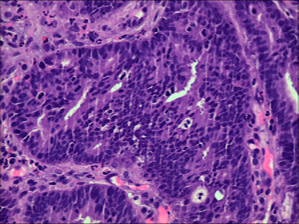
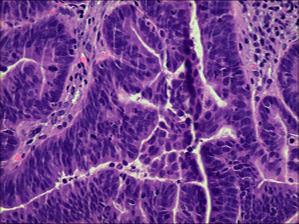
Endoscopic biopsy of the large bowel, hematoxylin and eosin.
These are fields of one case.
Impression: colorectal adenocarcinoma.